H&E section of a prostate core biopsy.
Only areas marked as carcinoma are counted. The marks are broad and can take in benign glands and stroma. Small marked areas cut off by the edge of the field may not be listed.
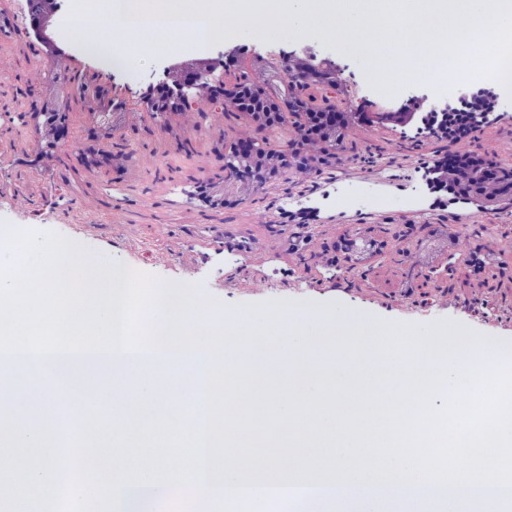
Prostatic adenocarcinoma, Gleason pattern 5 in about 35% of the tissue.